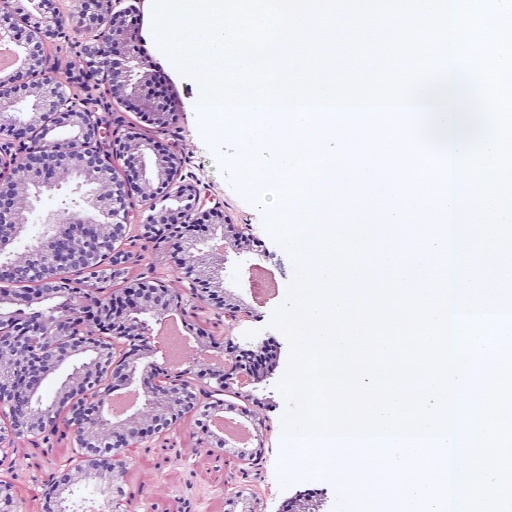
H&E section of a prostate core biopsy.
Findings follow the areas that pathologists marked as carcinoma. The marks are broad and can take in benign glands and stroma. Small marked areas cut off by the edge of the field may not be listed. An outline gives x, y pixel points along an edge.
Adenocarcinoma, Gleason pattern 3 in nearly all of the tissue.
Pattern 3:
0,0 0,511 326,511 324,485 269,481 284,344 237,340 287,264 195,141 147,0